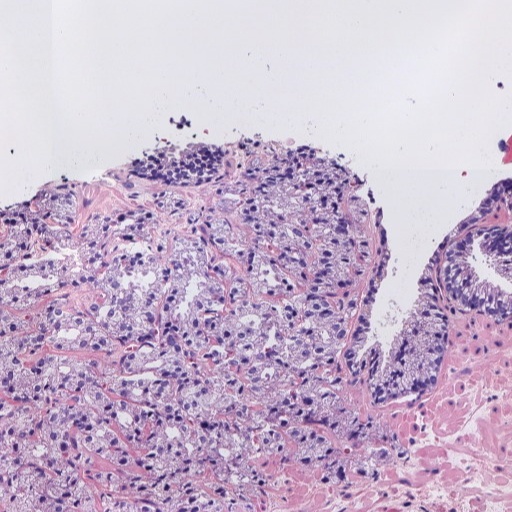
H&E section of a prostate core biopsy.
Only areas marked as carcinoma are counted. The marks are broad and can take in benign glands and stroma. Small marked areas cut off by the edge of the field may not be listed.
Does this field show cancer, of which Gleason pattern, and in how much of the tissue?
Yes: prostatic adenocarcinoma, Gleason pattern 5.
Pattern 5 in about 70% of the tissue.